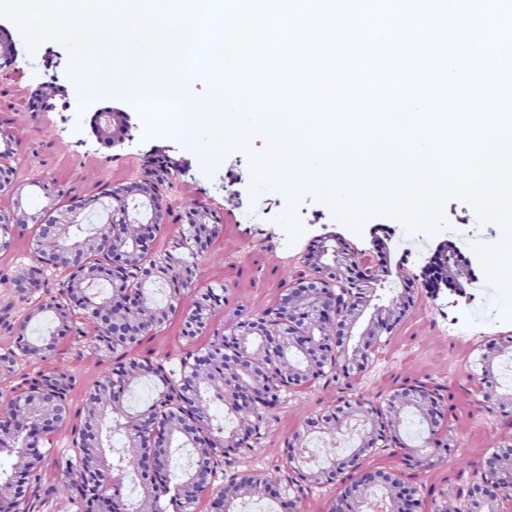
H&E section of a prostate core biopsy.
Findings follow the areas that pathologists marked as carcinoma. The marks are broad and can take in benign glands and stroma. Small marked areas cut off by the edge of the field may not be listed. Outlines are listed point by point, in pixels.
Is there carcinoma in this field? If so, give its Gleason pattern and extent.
Yes: adenocarcinoma, Gleason pattern 4.
Pattern 4 in about 25% of the tissue.
Pattern 4:
331,289 298,282 188,359 134,355 105,367 88,391 66,481 45,511 202,511 283,443 328,387 343,314